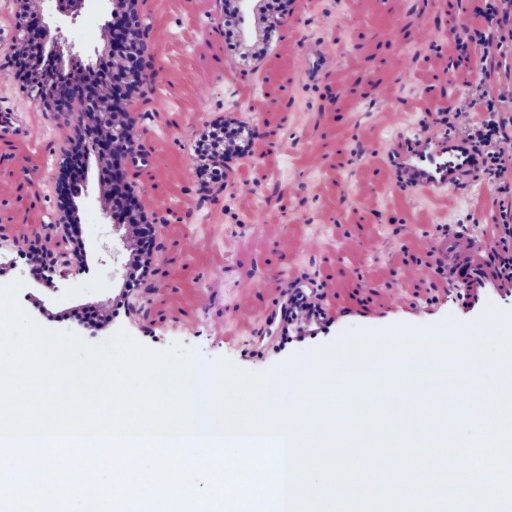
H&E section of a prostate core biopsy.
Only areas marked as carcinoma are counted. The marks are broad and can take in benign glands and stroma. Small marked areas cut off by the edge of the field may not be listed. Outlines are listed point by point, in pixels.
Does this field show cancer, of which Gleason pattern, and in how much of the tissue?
Benign prostatic tissue; no carcinoma.